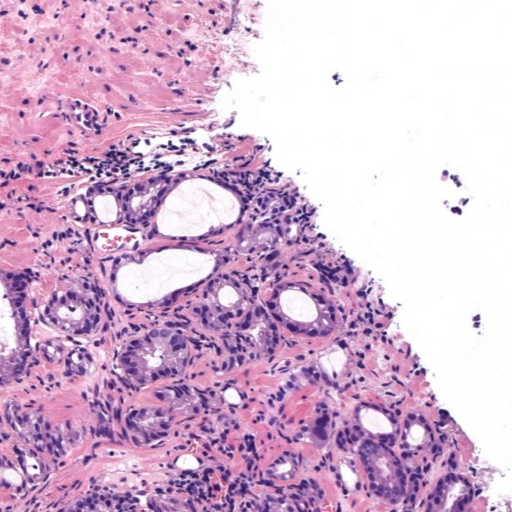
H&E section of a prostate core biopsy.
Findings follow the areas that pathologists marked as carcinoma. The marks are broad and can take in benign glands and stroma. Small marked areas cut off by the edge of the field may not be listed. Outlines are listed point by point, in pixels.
Diagnosis: adenocarcinoma of the prostate
Gleason pattern 3: about 20% of the tissue
Gleason pattern 4: about 5% of the tissue
Pattern 3:
36,356 48,367 63,362 76,379 94,377 97,361 112,357 132,382 147,388 188,373 191,344 200,333 224,329 246,355 263,358 278,348 280,329 295,336 325,335 335,329 331,296 313,280 292,277 264,296 244,271 215,275 231,258 222,246 154,242 114,258 97,293 60,286 48,294 41,314 61,334 43,340
356,402 350,416 367,429 366,439 358,448 367,492 376,501 400,504 408,490 400,462 418,460 436,445 434,427 415,414 395,415 378,405
476,486 465,474 445,474 434,480 424,495 421,511 469,511 476,504
Pattern 4:
208,398 196,386 164,385 153,390 155,405 120,413 110,399 94,393 87,398 89,414 76,423 55,423 11,396 5,396 0,402 0,417 16,442 9,451 0,451 0,491 11,496 25,495 29,489 51,482 59,464 77,457 83,461 84,468 91,467 103,452 120,443 130,442 137,449 152,448 168,439 177,418 178,421 208,413